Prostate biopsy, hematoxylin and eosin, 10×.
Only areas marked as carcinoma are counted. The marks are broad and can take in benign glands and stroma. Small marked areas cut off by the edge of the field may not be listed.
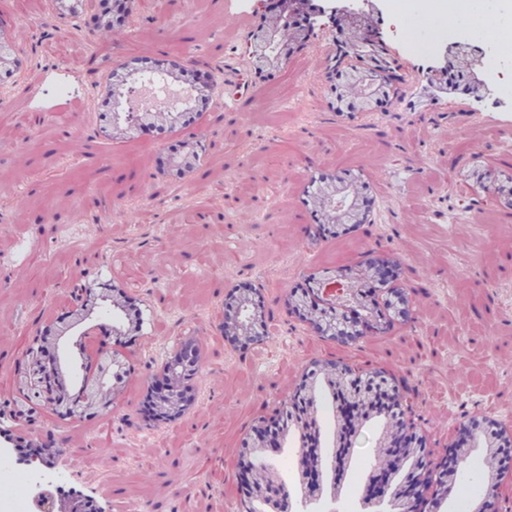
Adenocarcinoma of the prostate, Gleason pattern 3 in about 30% of the tissue.